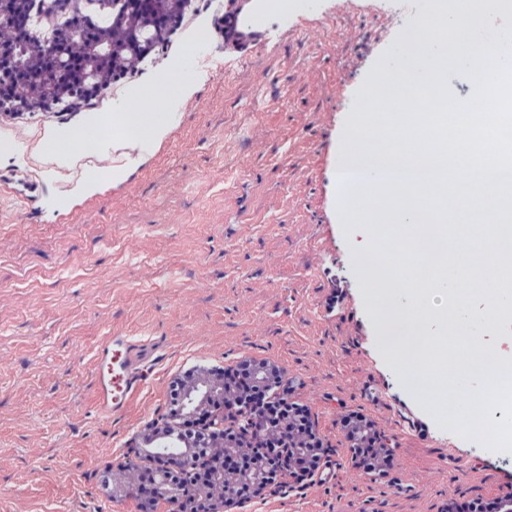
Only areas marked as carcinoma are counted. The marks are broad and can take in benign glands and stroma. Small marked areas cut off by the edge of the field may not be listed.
H&E section of a prostate core biopsy.
Diagnosis: prostatic adenocarcinoma
Gleason pattern 4: about 25% of the tissue
Cribriform glands are present.